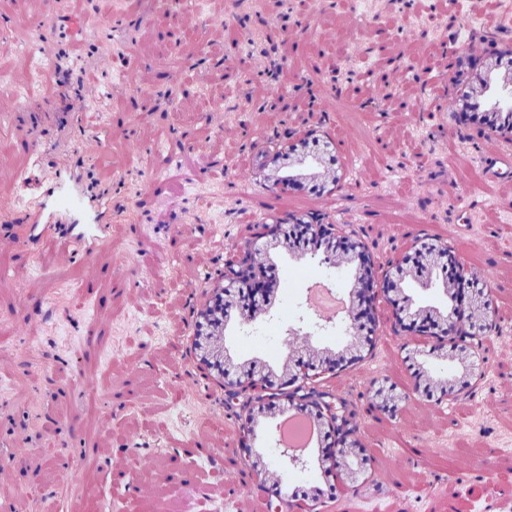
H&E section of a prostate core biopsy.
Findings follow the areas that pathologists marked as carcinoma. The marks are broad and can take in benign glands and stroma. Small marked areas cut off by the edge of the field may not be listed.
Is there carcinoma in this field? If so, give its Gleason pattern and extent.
Benign prostatic tissue; no carcinoma.